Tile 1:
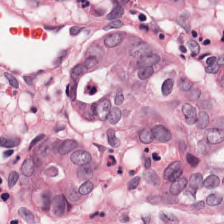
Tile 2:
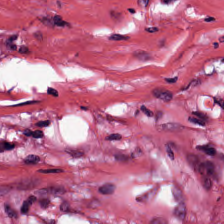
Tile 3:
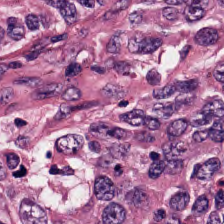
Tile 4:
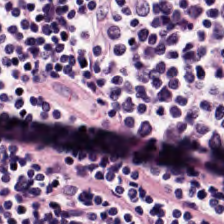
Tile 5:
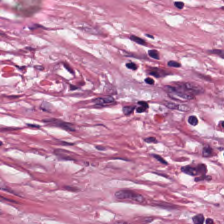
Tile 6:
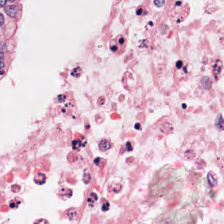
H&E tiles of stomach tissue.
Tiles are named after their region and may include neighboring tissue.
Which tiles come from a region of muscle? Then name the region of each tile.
None of them.
Tile 1: tumor epithelium.
Tile 2: stroma.
Tile 3: tumor epithelium.
Tile 4: lymphocyte aggregate.
Tile 5: stroma.
Tile 6: debris.